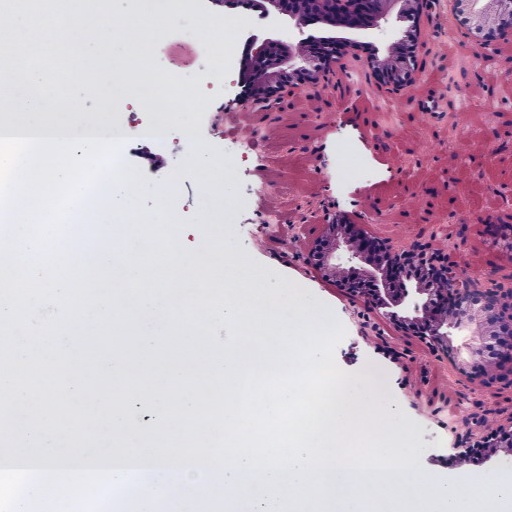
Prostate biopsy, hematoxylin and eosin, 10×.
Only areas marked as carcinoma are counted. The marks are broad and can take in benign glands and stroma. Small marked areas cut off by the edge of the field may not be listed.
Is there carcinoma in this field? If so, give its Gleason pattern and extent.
No carcinoma. Benign prostate.